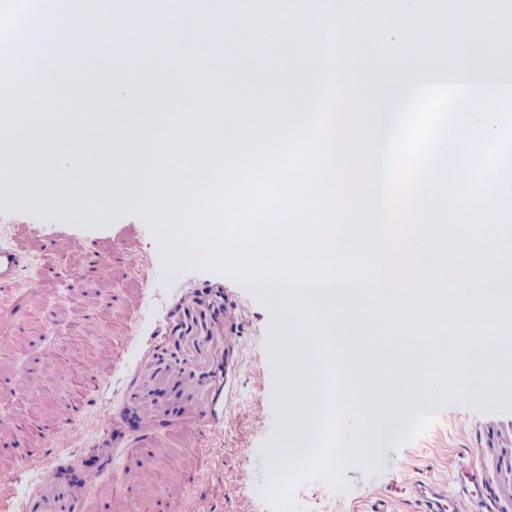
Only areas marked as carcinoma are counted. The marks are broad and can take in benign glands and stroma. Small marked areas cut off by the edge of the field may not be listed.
Prostate tissue from a needle core, H&E.
Benign prostatic tissue; no carcinoma.